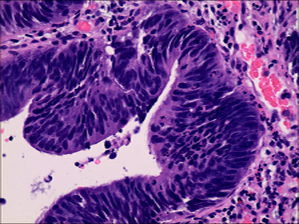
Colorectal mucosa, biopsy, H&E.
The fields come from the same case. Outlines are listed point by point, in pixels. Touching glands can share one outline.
Tumor in the picture above:
0,29 26,34 45,23 68,21 86,0 0,0
185,10 0,59 0,120 29,102 23,135 54,154 88,148 130,118 141,122 179,63 147,134 160,173 78,187 39,223 159,223 163,211 195,210 235,190 264,133 264,114
294,31 286,38 284,46 287,51 286,59 293,64 292,73 298,75 298,85 298,32
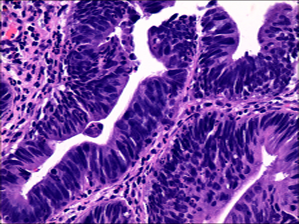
Tumor in the picture above:
194,15 176,19 173,14 149,28 150,50 166,70 138,84 104,145 84,142 71,147 25,197 21,187 57,143 79,133 100,133 98,121 110,112 136,68 130,34 138,19 134,6 150,15 175,0 79,0 71,8 62,28 66,86 48,99 44,116 32,123 16,150 0,155 0,223 45,223 79,199 88,185 114,184 157,133 177,122 177,93 196,47
7,83 0,83 0,118 3,117 12,106 12,93
136,215 126,200 107,198 87,208 71,223 136,223
298,111 189,116 150,168 148,223 202,223 217,214 237,179 259,170 261,146 276,158 225,223 298,223
210,0 201,18 203,50 198,79 205,93 222,92 235,100 246,98 251,91 273,95 286,92 293,74 289,58 298,52 298,6 270,6 258,32 259,52 233,60 239,35 235,23 216,0
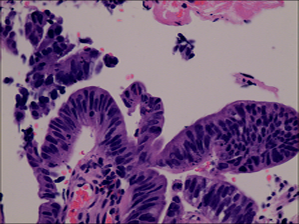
Tumor in the picture above:
0,0 0,43 16,53 15,33 11,29 15,14 12,8 14,0
117,59 108,54 101,55 91,46 90,38 79,38 76,43 71,43 69,34 61,27 62,19 48,10 28,14 25,36 34,51 29,57 21,56 23,63 32,67 27,73 27,86 23,87 10,77 3,78 5,82 13,82 19,91 14,104 14,122 23,122 26,109 30,110 33,118 48,113 55,105 58,90 63,93 66,86 98,73 102,67 113,66
22,130 39,196 47,200 39,207 37,223 157,223 166,187 160,171 194,168 202,174 173,182 162,223 298,223 298,214 287,219 282,211 298,198 291,183 275,175 276,187 257,203 224,179 227,172 257,171 298,153 298,112 290,106 234,101 186,126 163,147 157,137 162,103 141,82 133,82 121,93 128,114 140,107 133,137 110,94 95,86 77,90 61,105 39,153 32,129
178,33 173,50 174,52 179,51 184,58 188,59 193,56 192,49 195,40 191,40 183,34
The findings are those of adenocarcinoma.